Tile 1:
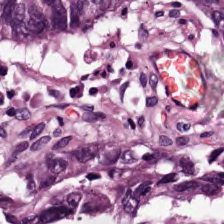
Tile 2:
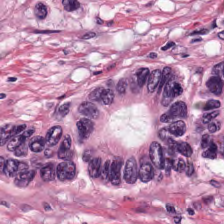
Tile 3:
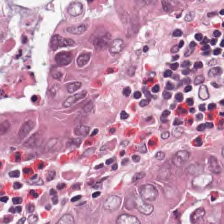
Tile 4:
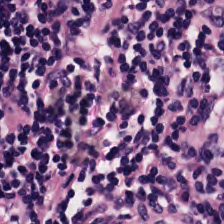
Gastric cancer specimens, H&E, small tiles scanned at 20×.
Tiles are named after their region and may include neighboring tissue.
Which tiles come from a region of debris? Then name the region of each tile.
None of them.
Tile 1: tumor epithelium.
Tile 2: tumor epithelium.
Tile 3: tumor epithelium.
Tile 4: lymphocyte aggregate.